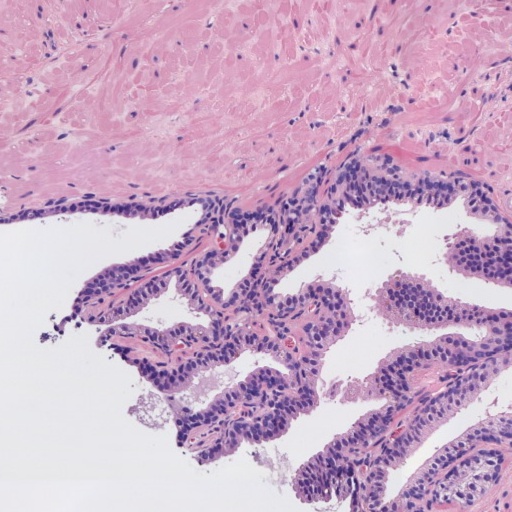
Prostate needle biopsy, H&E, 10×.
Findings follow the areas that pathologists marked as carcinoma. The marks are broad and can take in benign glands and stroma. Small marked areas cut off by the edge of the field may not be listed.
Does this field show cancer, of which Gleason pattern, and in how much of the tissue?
Benign prostatic tissue; no carcinoma.